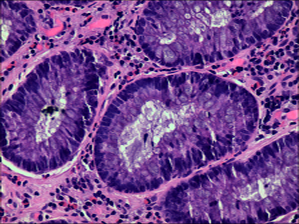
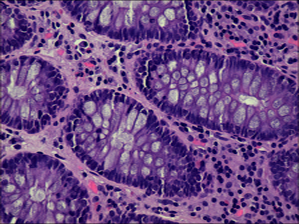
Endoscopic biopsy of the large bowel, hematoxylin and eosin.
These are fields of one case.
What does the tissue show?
Benign colorectal glands without dysplasia.